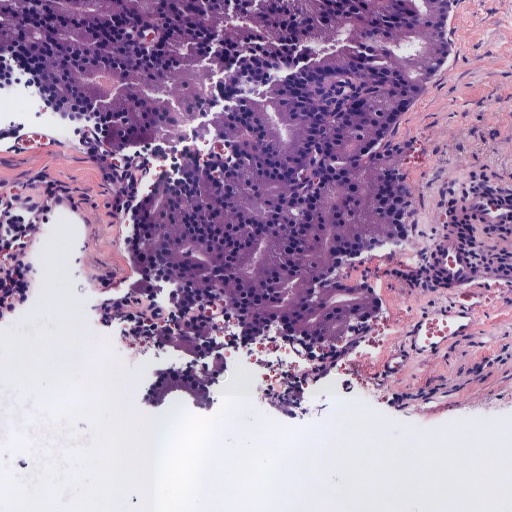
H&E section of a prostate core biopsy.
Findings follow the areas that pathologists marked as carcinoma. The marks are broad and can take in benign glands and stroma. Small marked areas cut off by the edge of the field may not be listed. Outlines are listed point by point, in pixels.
Adenocarcinoma of the prostate, Gleason pattern 4 in about 55% of the tissue.
Cribriform glands are present.
Pattern 4:
0,0 0,77 17,70 106,151 157,157 131,260 179,320 224,312 248,345 279,329 303,362 344,358 379,306 335,276 408,236 408,178 375,141 443,63 450,0